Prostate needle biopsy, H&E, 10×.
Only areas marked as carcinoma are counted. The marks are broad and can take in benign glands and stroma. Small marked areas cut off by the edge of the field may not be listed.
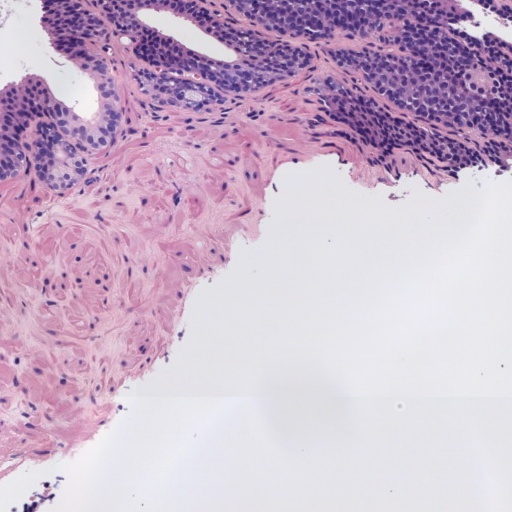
Benign prostatic tissue; no carcinoma.